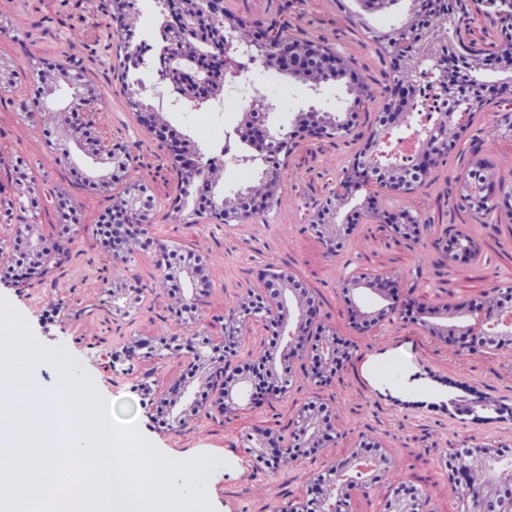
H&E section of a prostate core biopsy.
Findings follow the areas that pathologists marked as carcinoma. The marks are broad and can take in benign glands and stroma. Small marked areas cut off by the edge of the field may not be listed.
Adenocarcinoma, Gleason pattern 4 in about 75% of the tissue.
No cribriform glands.